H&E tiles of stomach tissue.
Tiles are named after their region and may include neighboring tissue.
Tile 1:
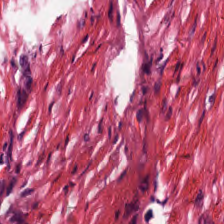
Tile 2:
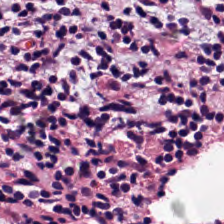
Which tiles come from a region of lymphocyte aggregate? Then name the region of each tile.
Tile 2.
Tile 1: muscle.
Tile 2: lymphocyte aggregate.